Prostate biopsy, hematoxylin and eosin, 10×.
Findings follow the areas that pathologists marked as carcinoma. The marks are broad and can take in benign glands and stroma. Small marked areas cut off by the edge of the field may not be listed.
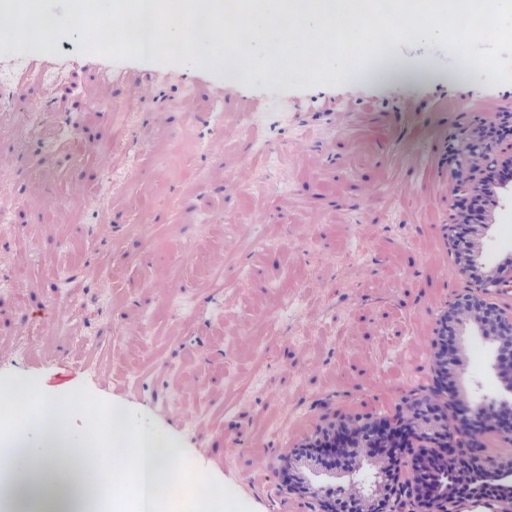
No carcinoma. Benign prostate.